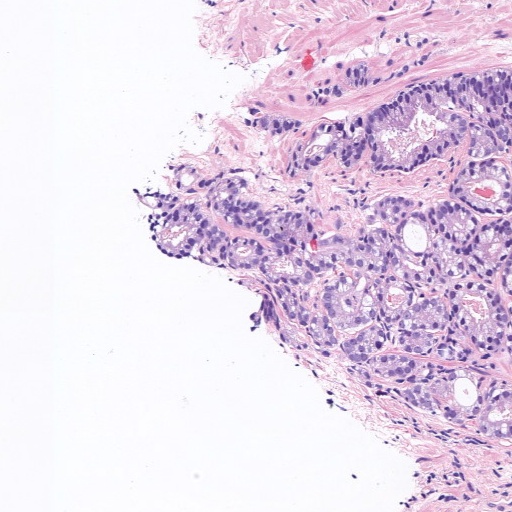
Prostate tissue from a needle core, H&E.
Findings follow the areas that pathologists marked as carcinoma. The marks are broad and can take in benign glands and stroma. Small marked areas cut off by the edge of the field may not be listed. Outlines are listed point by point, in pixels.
Diagnosis: adenocarcinoma
Gleason pattern 3: about 75% of the tissue
Pattern 3:
511,442 511,48 350,108 243,95 160,187 130,190 162,256 231,272 315,380 341,364 323,392 412,442